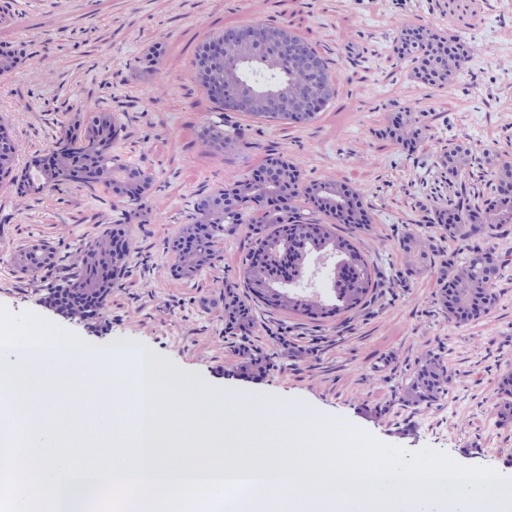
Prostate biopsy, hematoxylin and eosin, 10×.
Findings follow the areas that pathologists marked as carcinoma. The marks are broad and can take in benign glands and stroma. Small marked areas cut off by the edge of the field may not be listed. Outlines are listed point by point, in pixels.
Adenocarcinoma of the prostate, Gleason pattern 3 in about 50% of the tissue.
Pattern 3:
(0, 0) (0, 202) (20, 199) (33, 226) (20, 252) (24, 261) (42, 263) (37, 290) (56, 301) (59, 318) (90, 333) (127, 287) (159, 278) (188, 290) (209, 281) (226, 348) (214, 354) (216, 370) (251, 382) (271, 370) (273, 322) (236, 287) (242, 245) (288, 221) (335, 235) (373, 235) (402, 283) (442, 323) (466, 325) (465, 333) (420, 350) (414, 374) (376, 387) (370, 396) (376, 412) (461, 410) (487, 399) (511, 471) (511, 307) (505, 306) (511, 294) (511, 86) (491, 136) (442, 135) (446, 113) (477, 69) (474, 37) (437, 23) (433, 0) (385, 0) (380, 77) (396, 94) (396, 105) (363, 125) (398, 182) (396, 220) (385, 225) (345, 166) (301, 151) (314, 128) (284, 136) (225, 185) (208, 185) (172, 162) (133, 158) (127, 148) (142, 112) (175, 75) (173, 46) (163, 36) (129, 42) (69, 108) (18, 113) (9, 101) (12, 75) (48, 24) (22, 9) (30, 0)